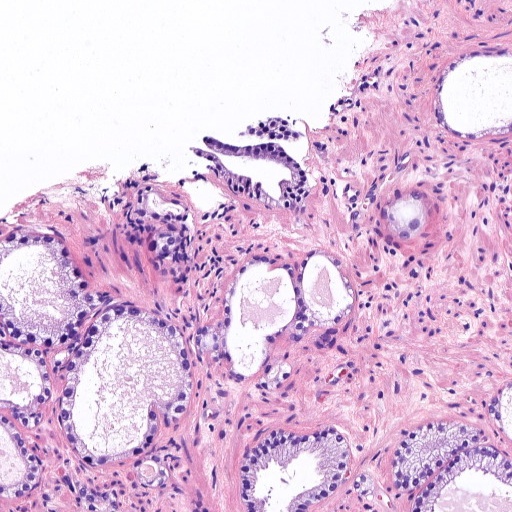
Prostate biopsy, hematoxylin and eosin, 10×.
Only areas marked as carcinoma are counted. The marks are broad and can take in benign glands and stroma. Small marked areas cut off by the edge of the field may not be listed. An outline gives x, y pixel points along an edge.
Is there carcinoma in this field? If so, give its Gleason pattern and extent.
Yes: prostatic adenocarcinoma, Gleason pattern 3.
Pattern 3 in about 35% of the tissue.
Pattern 3:
31,223 8,225 0,234 0,266 25,249 47,257 45,276 0,280 0,381 8,385 8,395 0,396 0,459 15,470 14,478 0,479 0,502 25,498 44,474 30,452 30,433 52,402 66,449 93,470 146,455 164,431 181,427 196,402 193,363 175,320 89,289 67,244
343,261 323,250 307,251 294,269 260,254 240,261 228,280 219,316 221,359 232,380 247,384 263,375 273,347 292,327 298,343 316,329 336,331 345,324 356,297
511,380 496,382 484,400 491,442 472,425 418,422 397,434 386,464 374,475 359,469 344,428 309,433 266,428 244,451 234,475 241,511 269,511 272,496 260,491 260,473 277,471 286,486 290,466 301,456 313,457 314,482 294,489 283,511 511,511 511,426 504,418
450,59 437,72 438,73 430,87 429,109 437,127 438,126 448,138 459,140 460,142 492,142 496,139 502,139 506,135 509,139 509,145 511,145 511,117 505,122 485,125 478,129 461,129 450,123 445,105 445,88 450,75 460,66 474,60 511,59 511,52 508,52 508,50 497,49 496,47 488,47 486,49 472,50 463,54 461,53 458,56 455,56 454,59